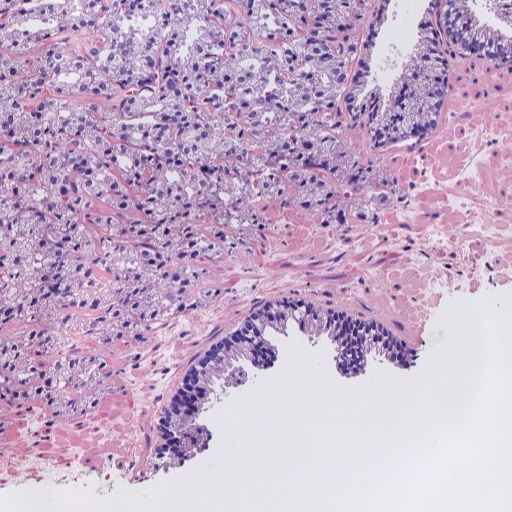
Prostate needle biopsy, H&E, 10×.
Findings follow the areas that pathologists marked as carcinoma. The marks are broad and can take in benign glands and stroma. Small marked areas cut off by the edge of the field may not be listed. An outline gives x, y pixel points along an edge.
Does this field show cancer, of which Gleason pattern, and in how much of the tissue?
Yes: adenocarcinoma of the prostate, Gleason pattern 5.
Pattern 5 in about 60% of the tissue.
Pattern 5:
0,0 4,407 65,426 132,393 107,356 135,368 154,332 238,293 217,266 270,262 259,202 323,236 409,205 339,136 370,0